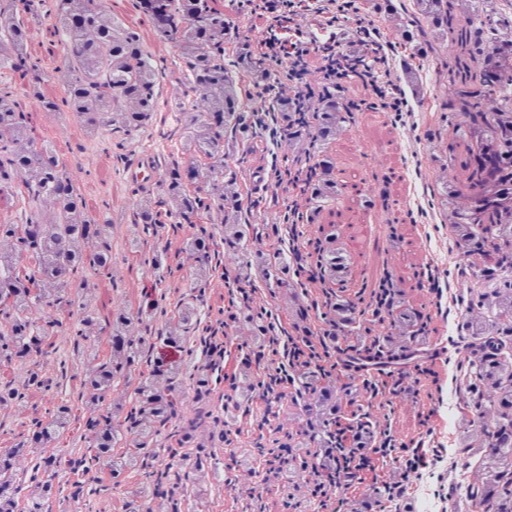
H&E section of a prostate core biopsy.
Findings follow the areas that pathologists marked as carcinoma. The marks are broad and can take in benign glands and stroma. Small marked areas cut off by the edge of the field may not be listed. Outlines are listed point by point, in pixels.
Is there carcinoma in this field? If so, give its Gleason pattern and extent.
Yes: adenocarcinoma of the prostate, Gleason pattern 5.
Pattern 5 in nearly all of the tissue.
Pattern 5:
0,0 0,511 511,511 511,81 457,36 466,10